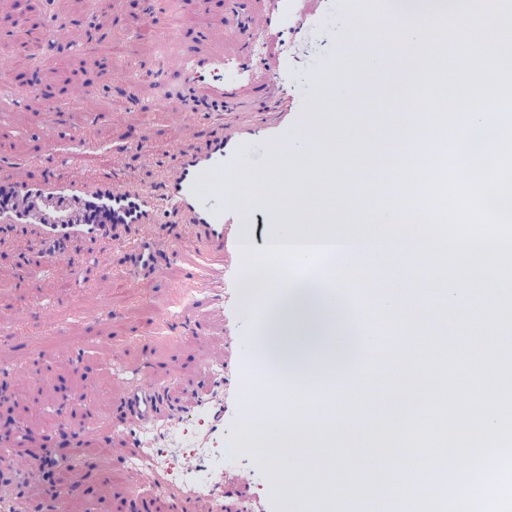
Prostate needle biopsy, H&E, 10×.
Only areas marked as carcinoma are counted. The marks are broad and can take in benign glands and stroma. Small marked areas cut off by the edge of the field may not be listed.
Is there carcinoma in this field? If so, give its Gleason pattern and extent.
Benign prostatic tissue; no carcinoma.